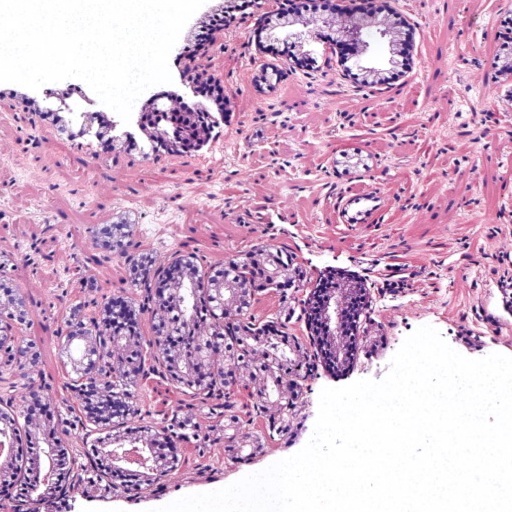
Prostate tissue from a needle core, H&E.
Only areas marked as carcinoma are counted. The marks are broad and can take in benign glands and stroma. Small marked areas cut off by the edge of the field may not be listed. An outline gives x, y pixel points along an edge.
Diagnosis: adenocarcinoma of the prostate
Gleason pattern 4: about 25% of the tissue
Pattern 4:
(0, 245) (0, 380) (49, 396) (65, 437) (155, 420) (239, 469) (303, 439) (316, 351) (287, 312) (309, 280) (302, 249) (261, 241) (217, 261) (195, 249) (156, 254) (143, 246) (149, 222) (139, 204) (98, 210) (82, 226) (81, 249) (124, 284) (96, 312) (88, 299) (53, 309)
(509, 0) (500, 17) (496, 30) (492, 59) (495, 89) (509, 114) (511, 114) (511, 0)